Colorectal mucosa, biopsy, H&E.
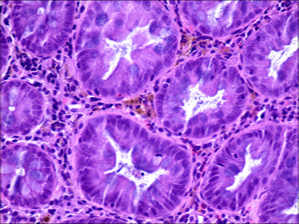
Diagnosis: serrated adenoma.